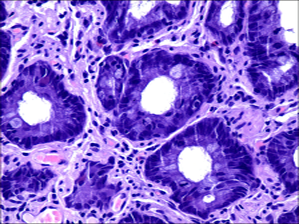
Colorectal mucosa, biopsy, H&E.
Diagnosis: low-grade intraepithelial neoplasia.